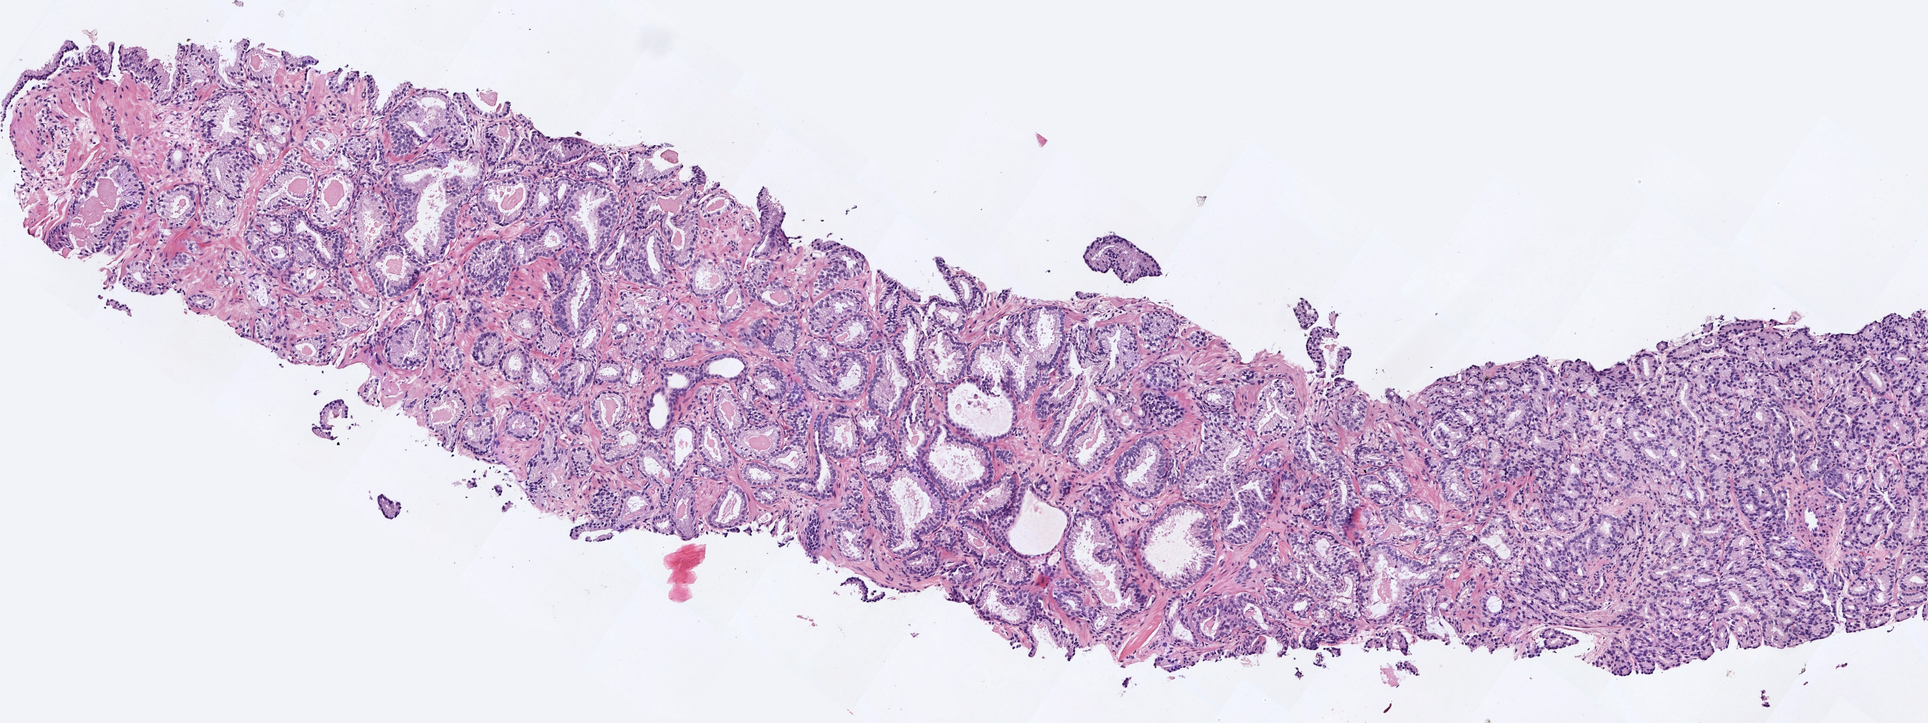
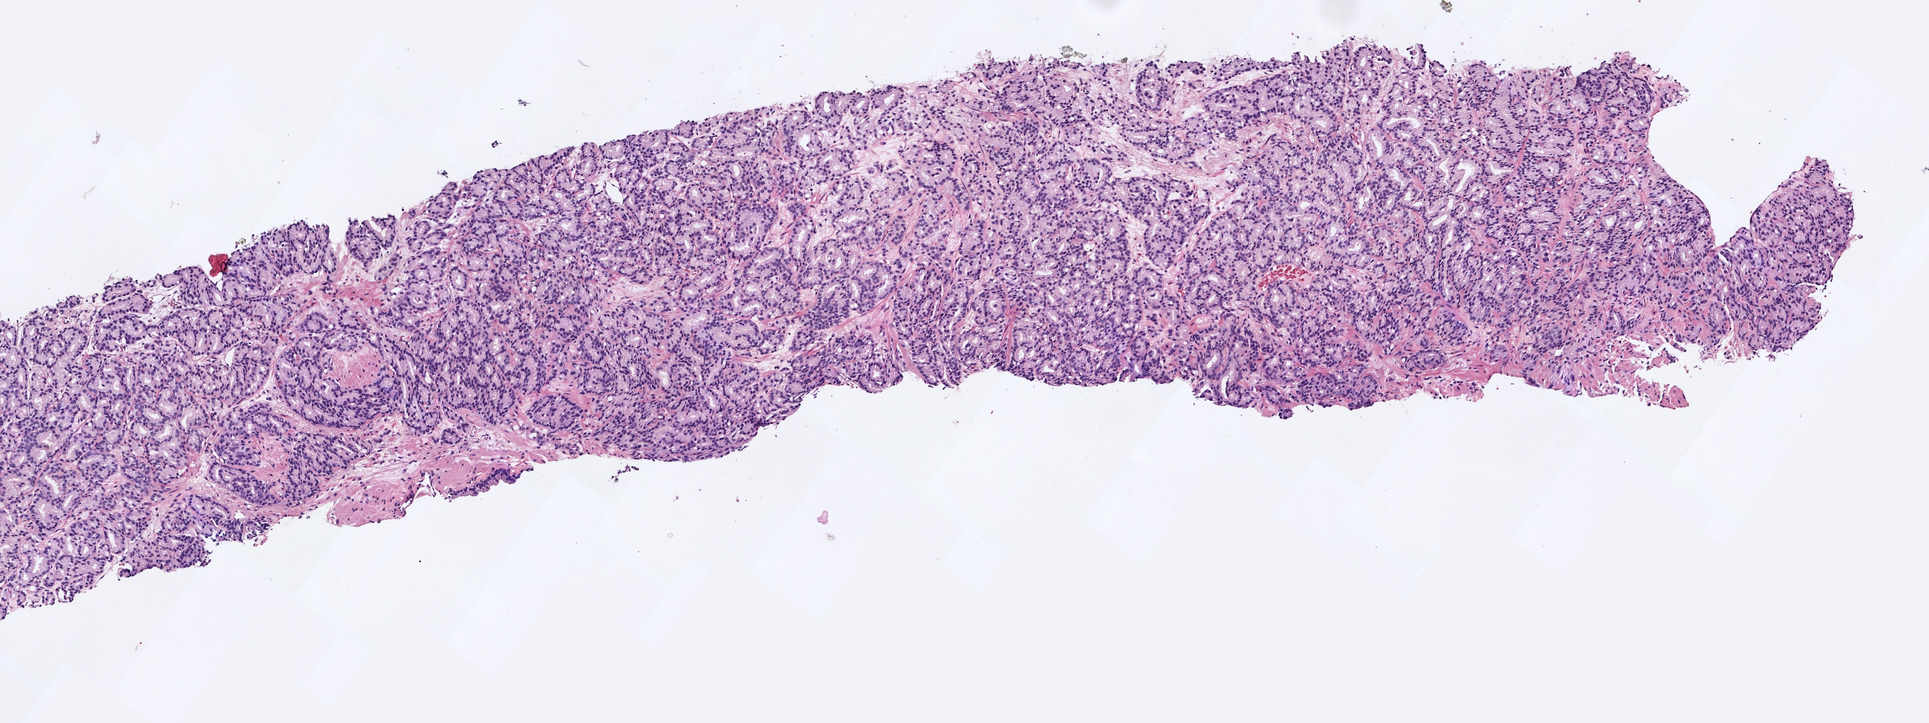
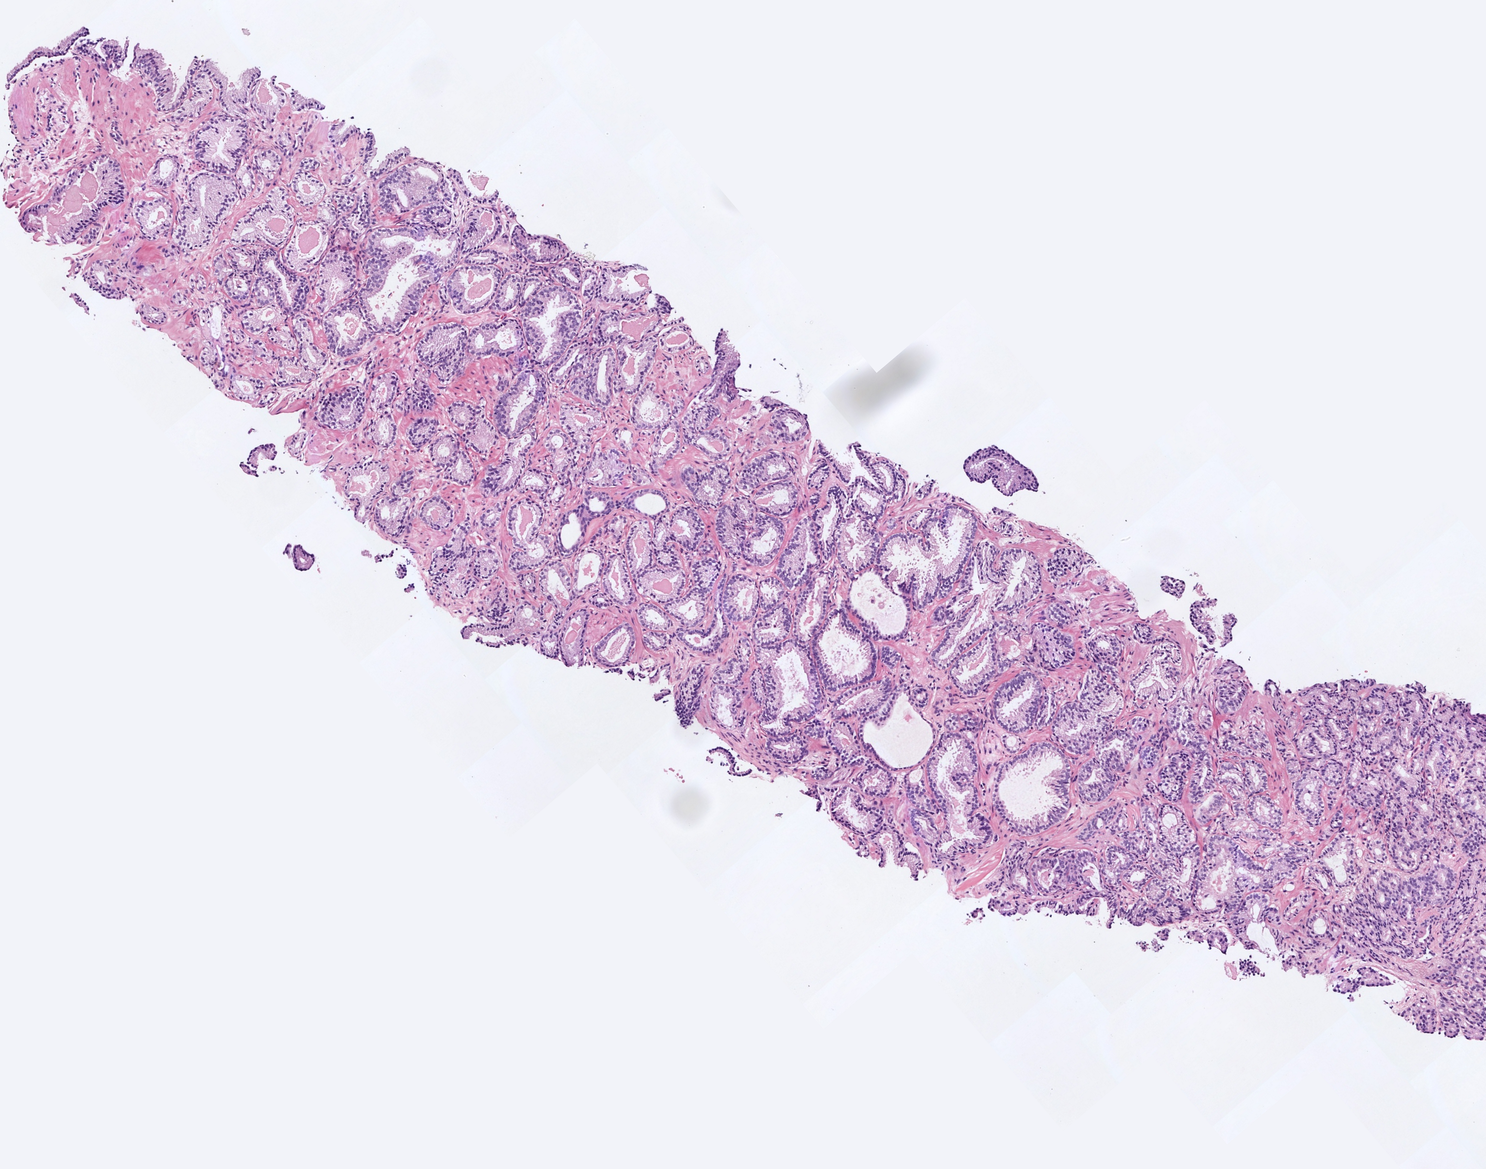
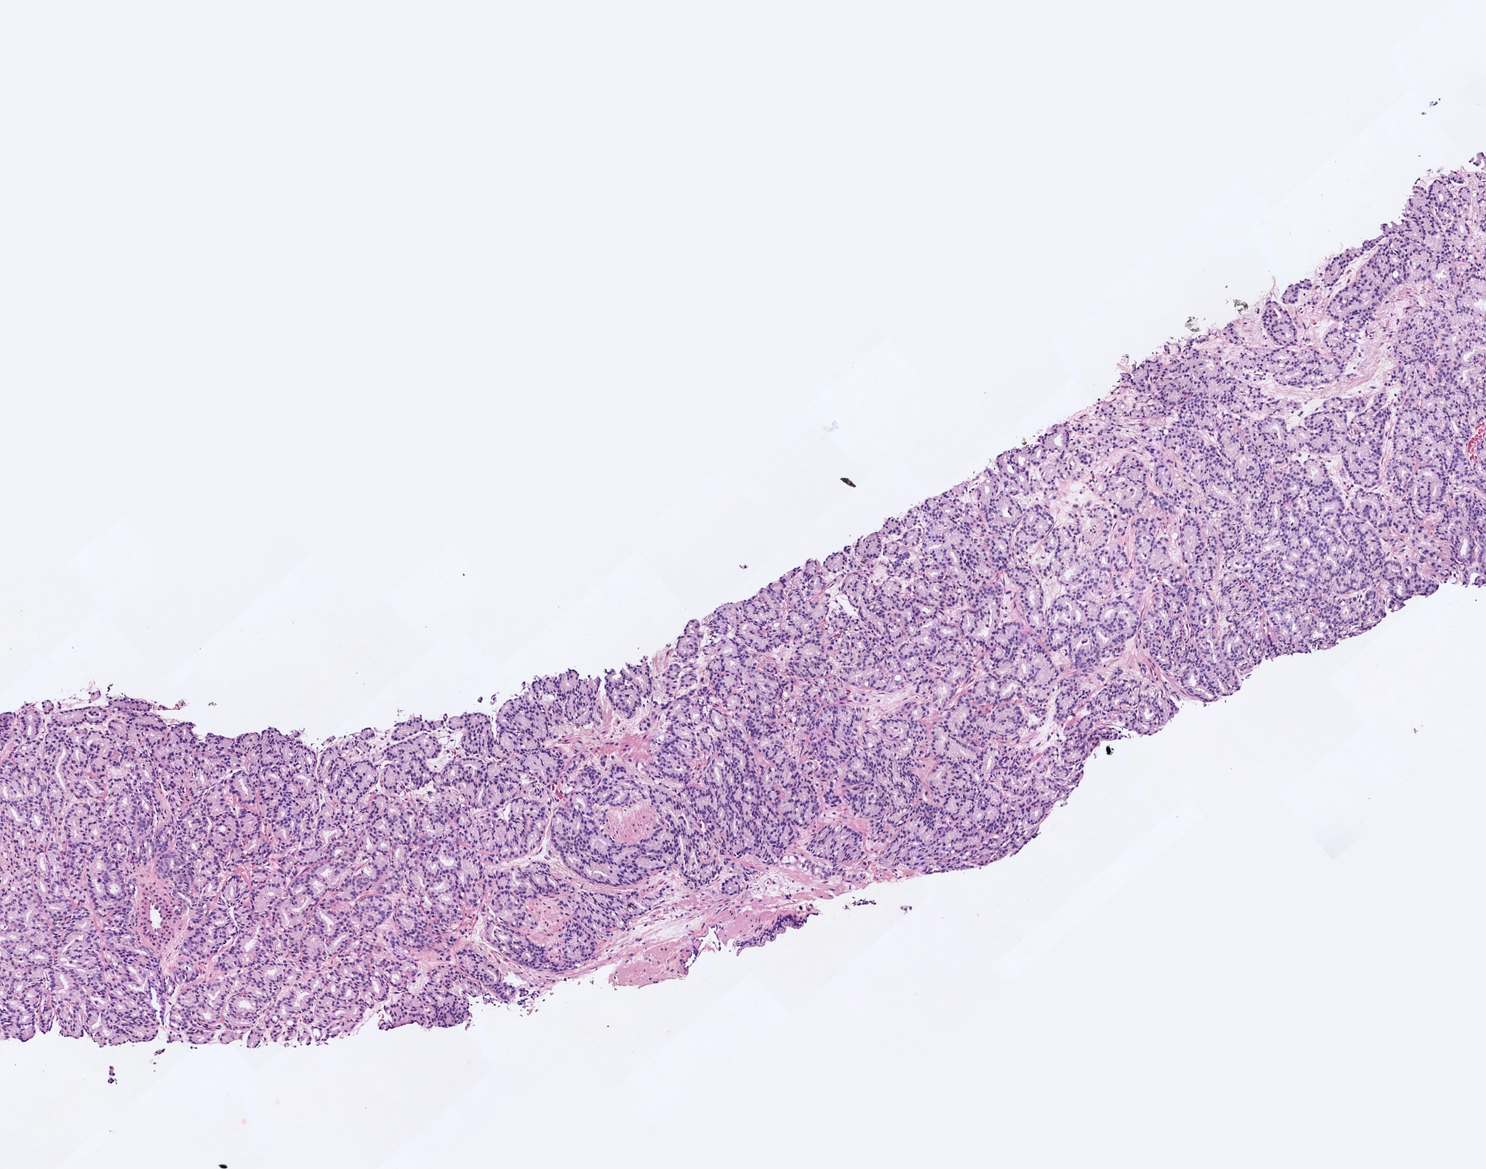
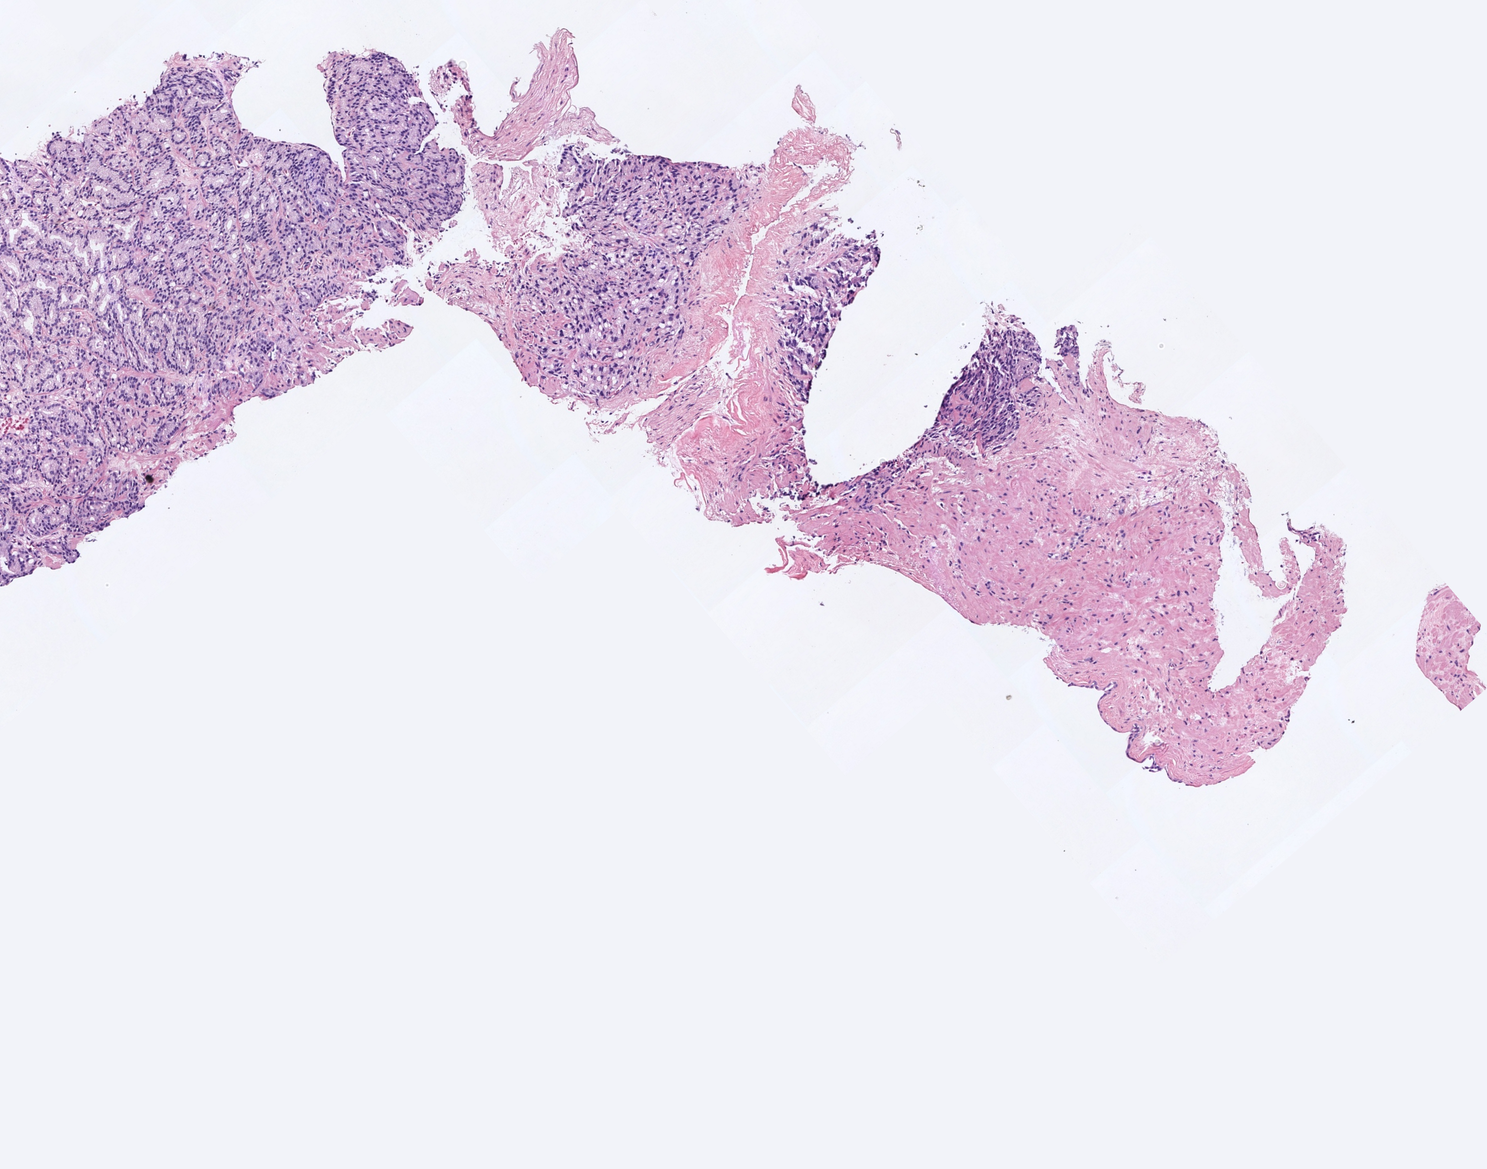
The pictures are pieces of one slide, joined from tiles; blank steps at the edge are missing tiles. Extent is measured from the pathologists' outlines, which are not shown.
Prostate needle biopsy, H&E, low power.
Prostatic adenocarcinoma, Gleason score 4+3=7, grade group 3.
Carcinoma involves about 55% of the tissue.
Pattern 4 makes up about 80% of the tumor.